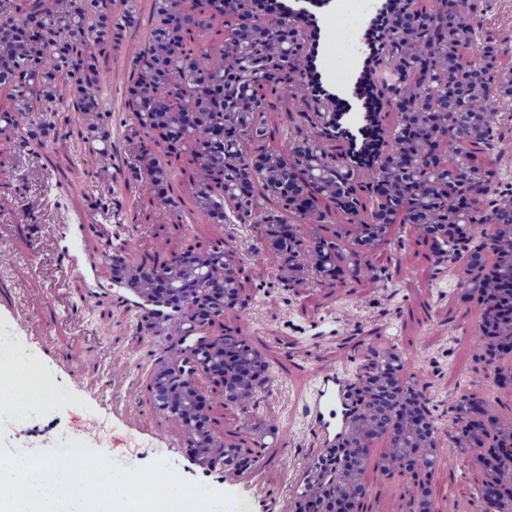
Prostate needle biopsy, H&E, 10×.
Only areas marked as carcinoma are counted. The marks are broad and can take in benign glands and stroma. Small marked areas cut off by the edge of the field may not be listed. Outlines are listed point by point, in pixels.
Adenocarcinoma, Gleason pattern 5 in about 40% and pattern 4 in under 5% of the tissue.
Pattern 5:
0,0 0,148 8,144 16,158 37,150 44,167 72,174 148,21 144,1
166,0 122,85 122,131 176,228 185,233 231,221 257,244 284,290 305,291 314,282 321,233 314,218 264,211 261,174 244,136 268,87 305,51 306,33 238,0
392,360 373,378 359,428 344,451 335,484 309,501 302,511 361,511 371,492 369,461 386,432 391,435 378,458 380,479 390,482 397,476 414,489 392,511 434,511 436,504 437,510 440,493 437,487 429,488 425,480 439,462 443,446 439,439 433,440 431,423 419,406 424,387 414,385 404,397 403,379
511,0 410,0 389,48 390,150 355,232 364,255 438,277 488,232 511,187
Pattern 4:
511,209 484,258 482,295 467,347 467,486 472,511 511,511